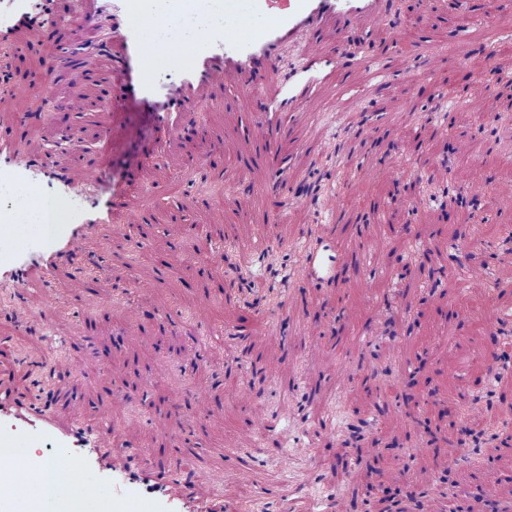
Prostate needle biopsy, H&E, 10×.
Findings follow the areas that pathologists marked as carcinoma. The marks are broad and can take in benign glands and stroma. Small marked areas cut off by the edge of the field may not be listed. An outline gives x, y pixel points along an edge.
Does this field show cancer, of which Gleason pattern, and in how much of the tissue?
No carcinoma. Benign prostate.